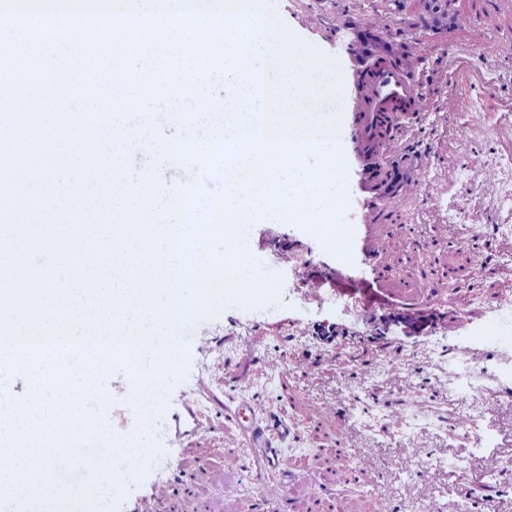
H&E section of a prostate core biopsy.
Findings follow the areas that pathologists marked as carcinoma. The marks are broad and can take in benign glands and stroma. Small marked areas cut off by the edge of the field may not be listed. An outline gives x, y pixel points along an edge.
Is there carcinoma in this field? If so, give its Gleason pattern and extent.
Yes: adenocarcinoma, Gleason pattern 4.
Pattern 4 in about 15% of the tissue.
Pattern 4:
(282, 0) (334, 51) (430, 108) (511, 122) (511, 0)